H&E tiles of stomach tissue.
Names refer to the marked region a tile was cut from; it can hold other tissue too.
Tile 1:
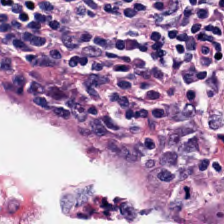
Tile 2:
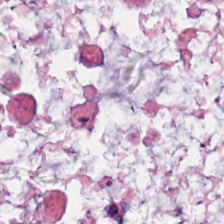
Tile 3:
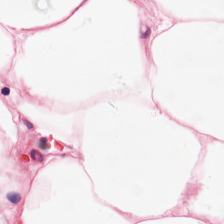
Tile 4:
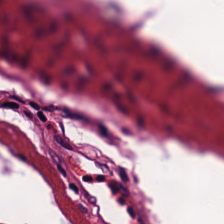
Tile 1: lymphocyte aggregate.
Tile 2: mucus.
Tile 3: adipose tissue.
Tile 4: muscle.